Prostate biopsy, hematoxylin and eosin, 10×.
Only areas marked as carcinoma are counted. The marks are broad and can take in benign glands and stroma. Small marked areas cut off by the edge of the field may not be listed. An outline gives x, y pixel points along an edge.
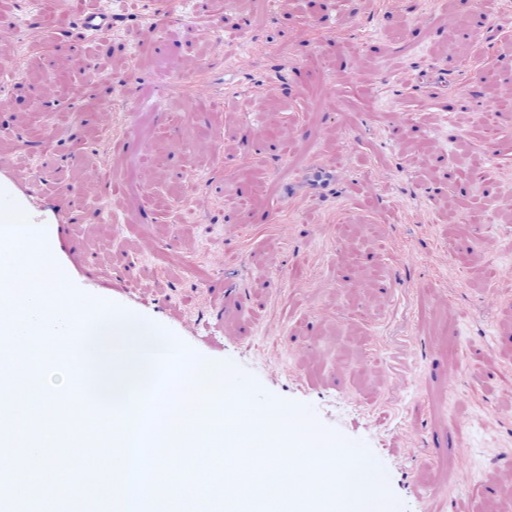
Benign prostatic tissue; no carcinoma.